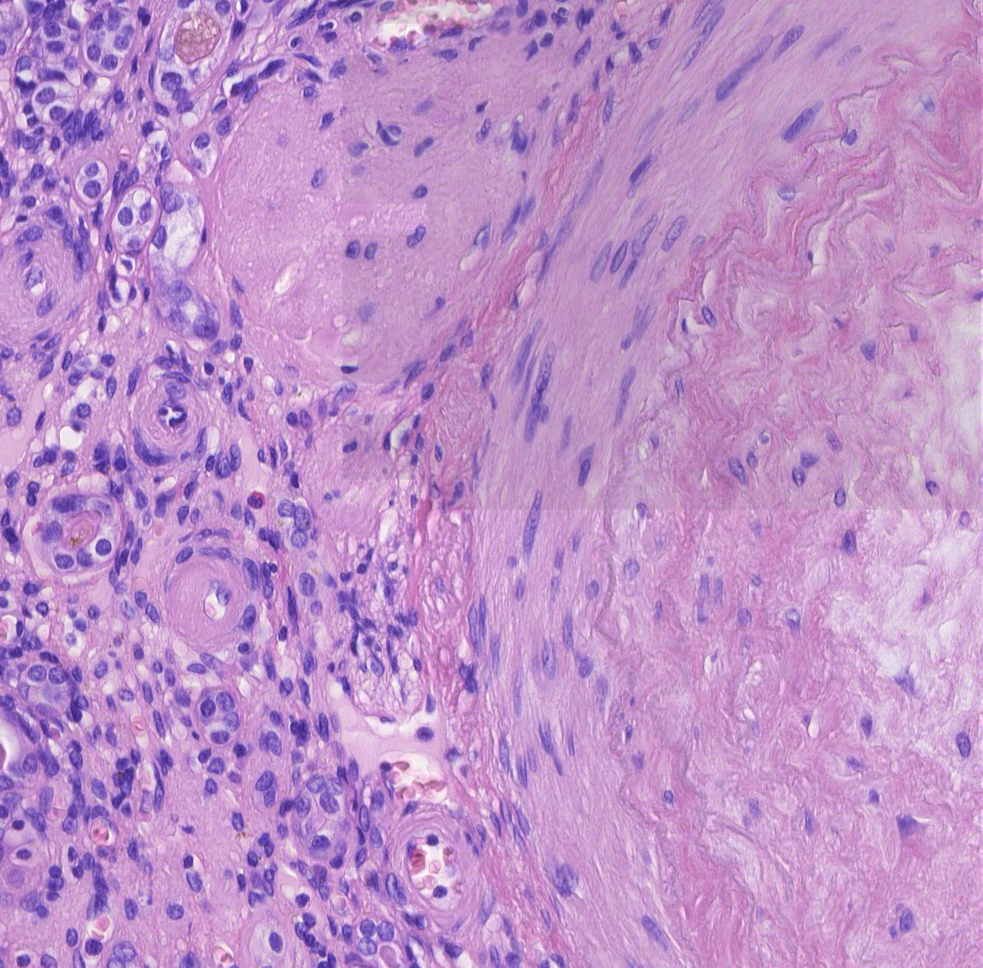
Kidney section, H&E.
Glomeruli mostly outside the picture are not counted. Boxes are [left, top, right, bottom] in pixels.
This field holds no glomerulus.